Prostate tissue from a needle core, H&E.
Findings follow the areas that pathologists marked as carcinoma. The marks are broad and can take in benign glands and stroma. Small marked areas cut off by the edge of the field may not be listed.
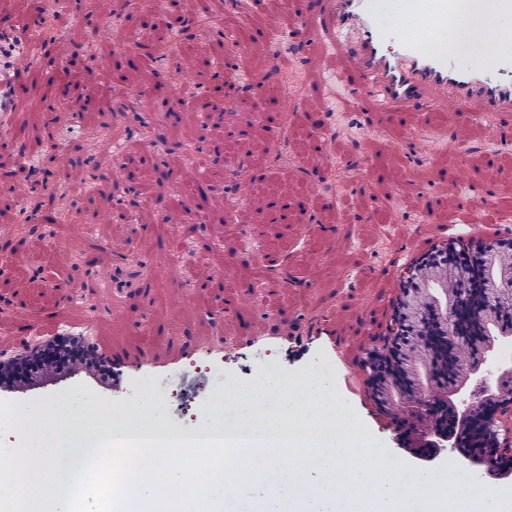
Benign prostatic tissue; no carcinoma.